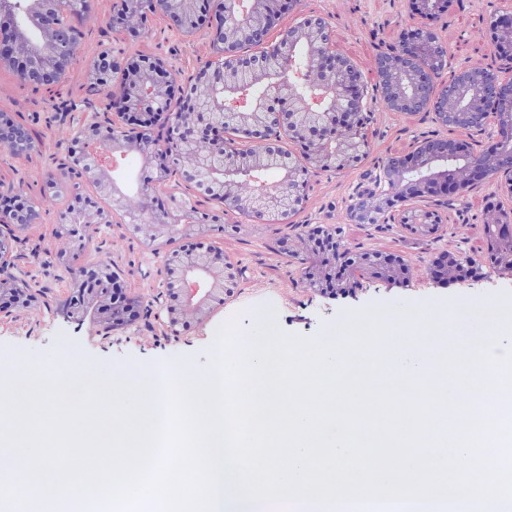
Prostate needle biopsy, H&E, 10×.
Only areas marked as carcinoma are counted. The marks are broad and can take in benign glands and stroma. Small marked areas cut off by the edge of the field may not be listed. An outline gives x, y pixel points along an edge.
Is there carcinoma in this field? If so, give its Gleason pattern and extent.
Yes: adenocarcinoma, Gleason pattern 3.
Pattern 3 in nearly all of the tissue.
Pattern 3:
0,0 0,315 37,238 96,244 62,321 120,354 173,311 208,332 250,272 346,292 511,264 511,8 461,76 445,32 470,0